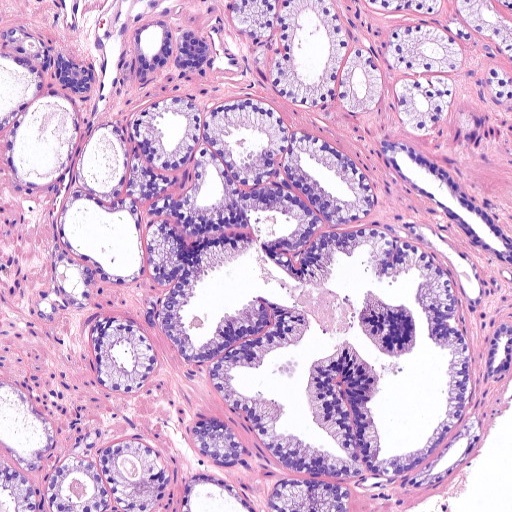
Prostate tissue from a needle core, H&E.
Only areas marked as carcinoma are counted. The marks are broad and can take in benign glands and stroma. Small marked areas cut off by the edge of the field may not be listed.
Adenocarcinoma of the prostate, Gleason pattern 3 in about 70% of the tissue.